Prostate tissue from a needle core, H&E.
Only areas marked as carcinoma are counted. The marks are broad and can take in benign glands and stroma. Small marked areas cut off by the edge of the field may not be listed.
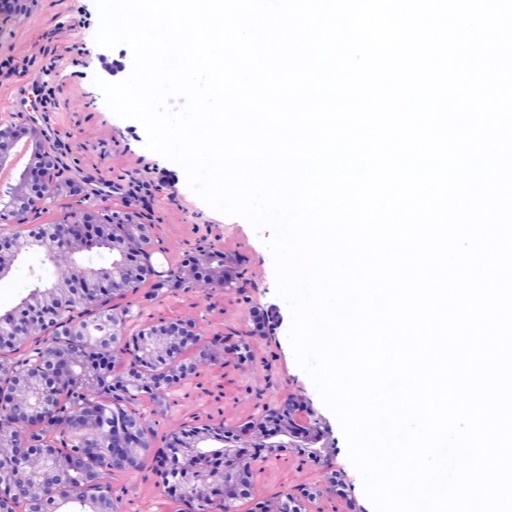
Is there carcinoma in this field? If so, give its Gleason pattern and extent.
Yes: prostatic adenocarcinoma, Gleason pattern 4.
Pattern 4 in about 80% of the tissue.
Cribriform pattern: absent.